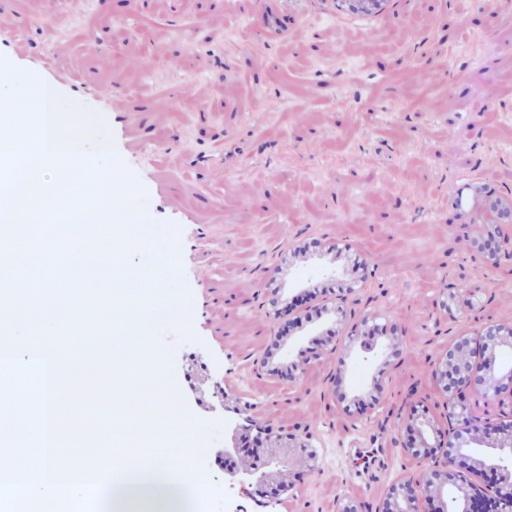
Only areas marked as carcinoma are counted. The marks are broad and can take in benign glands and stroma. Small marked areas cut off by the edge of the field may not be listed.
Prostate biopsy, hematoxylin and eosin, 10×.
Prostatic adenocarcinoma, Gleason pattern 3 in about 25% of the tissue.